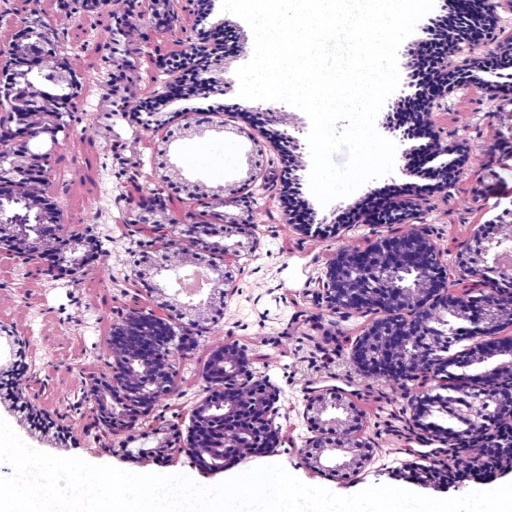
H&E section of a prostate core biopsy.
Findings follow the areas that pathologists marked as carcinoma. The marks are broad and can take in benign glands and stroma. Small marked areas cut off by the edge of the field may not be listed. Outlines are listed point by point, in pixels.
Adenocarcinoma of the prostate, Gleason pattern 4 in about 15% and pattern 3 in about 15% of the tissue.
There is a cribriform component.
Pattern 4:
(29, 23) (11, 35) (1, 66) (0, 130) (25, 138) (0, 148) (0, 245) (16, 255) (53, 260) (57, 272) (73, 276) (88, 269) (102, 247) (91, 232) (67, 239) (68, 210) (47, 197) (57, 184) (50, 155) (62, 144) (56, 129) (77, 119) (71, 103) (82, 91) (82, 78) (48, 28)
(139, 306) (130, 306) (122, 316) (109, 321) (104, 329) (106, 352) (118, 364) (112, 375) (114, 385) (108, 387) (96, 374) (88, 381) (89, 400) (96, 421) (108, 433) (122, 435) (140, 425) (141, 418) (155, 410) (162, 395) (175, 389) (183, 355) (190, 354) (199, 345) (193, 333)
(242, 343) (220, 343) (204, 358) (201, 377) (210, 393) (196, 408) (188, 433) (190, 462) (198, 476) (217, 474) (249, 459) (267, 458) (278, 450) (280, 434) (262, 417) (281, 403) (282, 389) (274, 378) (259, 377) (251, 370) (249, 349)
Pattern 3:
(218, 113) (186, 115) (162, 128) (152, 151) (160, 183) (126, 188) (113, 202) (134, 248) (127, 259) (131, 276) (196, 330) (218, 327) (232, 290) (252, 272) (261, 249) (249, 194) (266, 173) (263, 140) (241, 119)
(317, 389) (302, 402) (299, 410) (299, 421) (307, 438) (302, 439) (294, 450) (295, 463) (311, 477) (327, 482) (351, 482) (357, 471) (374, 455) (372, 448) (352, 441) (365, 424) (364, 413) (354, 400) (334, 389)
(510, 200) (490, 219) (457, 239) (452, 246) (451, 259) (464, 273) (496, 291) (511, 294)